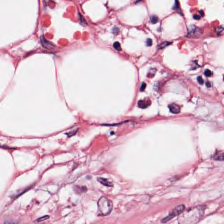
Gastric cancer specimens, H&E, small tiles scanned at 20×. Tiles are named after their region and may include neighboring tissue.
Adipose tissue.
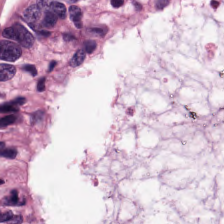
Mucin.
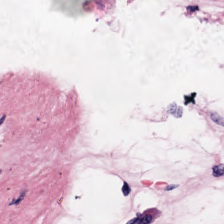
Mucin.
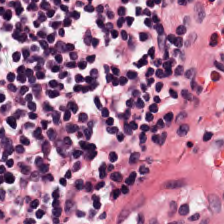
Lymphocyte aggregate.
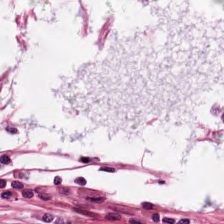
Mucin.
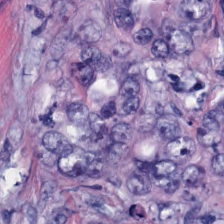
Tumor epithelium.
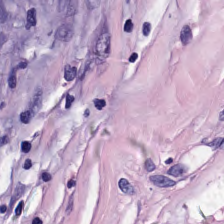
Stroma.
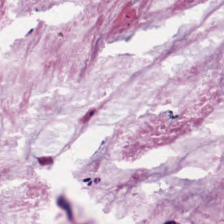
Mucin.